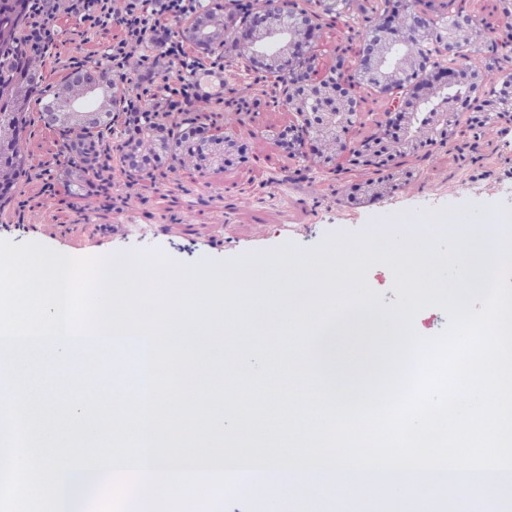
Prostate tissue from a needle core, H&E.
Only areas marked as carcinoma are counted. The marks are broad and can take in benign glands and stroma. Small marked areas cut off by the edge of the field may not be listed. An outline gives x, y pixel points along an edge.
Adenocarcinoma of the prostate, Gleason pattern 4 in about 80% of the tissue.
No cribriform glands.
Pattern 4:
0,0 0,222 32,199 103,213 158,177 306,175 362,213 475,105 480,139 511,163 511,31 488,61 476,0